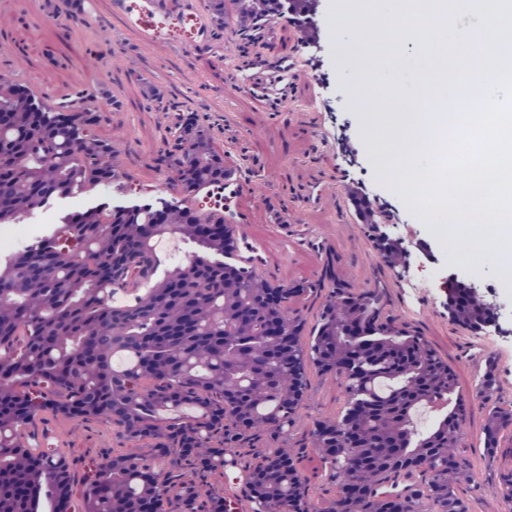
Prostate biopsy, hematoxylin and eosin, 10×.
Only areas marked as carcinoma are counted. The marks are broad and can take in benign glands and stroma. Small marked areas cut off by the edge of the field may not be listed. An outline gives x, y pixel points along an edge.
Prostatic adenocarcinoma, Gleason pattern 4 in about 60% and pattern 5 in under 5% of the tissue.
Cribriform glands are present.
Pattern 4:
(0, 67) (0, 226) (82, 201) (0, 252) (0, 511) (464, 511) (437, 453) (472, 382) (362, 273) (317, 301) (316, 274) (348, 267) (333, 250) (282, 281); excluding (315, 302) (316, 310) (314, 317) (314, 337) (316, 340) (316, 351) (319, 356) (320, 365) (325, 371) (324, 379) (333, 396) (337, 409) (331, 415) (319, 417) (309, 429) (307, 429) (299, 437) (293, 438) (290, 442) (286, 442) (285, 446) (284, 434) (286, 433) (286, 427) (289, 426) (293, 413) (300, 406) (302, 399) (307, 394) (310, 387) (310, 364) (307, 363) (305, 345) (303, 344) (303, 340) (300, 338) (300, 335) (296, 329) (296, 320)
(229, 0) (235, 12) (232, 36) (238, 38) (259, 24) (280, 20) (296, 35) (300, 47) (318, 47) (319, 0)
Pattern 5:
(196, 109) (186, 116) (170, 147) (161, 156) (155, 157) (151, 164) (144, 165) (151, 174) (165, 174) (164, 169) (170, 167) (175, 175) (168, 176) (167, 183) (185, 195) (206, 183) (224, 183) (234, 174) (233, 168) (219, 153) (211, 131) (200, 123)